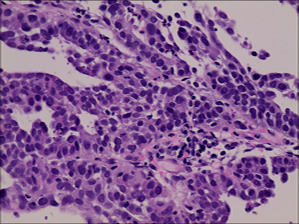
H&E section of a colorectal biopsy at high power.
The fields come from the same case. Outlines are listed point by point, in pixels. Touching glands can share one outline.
Tumor epithelium in the picture above:
0,0 0,40 45,51 60,34 86,50 68,58 77,70 116,86 79,92 54,75 0,69 0,210 75,202 88,223 225,223 222,193 247,211 274,195 264,159 243,157 217,173 189,173 197,214 175,217 154,200 165,187 129,162 174,126 245,128 221,109 231,102 298,138 298,77 249,77 211,20 204,28 180,21 184,53 159,13 128,0
271,157 272,171 274,172 279,168 282,171 283,180 286,180 286,174 288,172 298,168 297,159 287,156
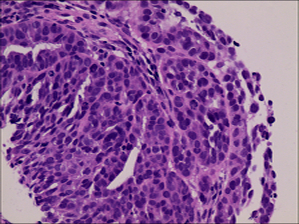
Tumor epithelium in the picture above:
0,27 0,127 7,115 16,126 6,159 47,223 268,223 271,101 209,15 139,0 184,132 172,138 126,59 102,65 61,24
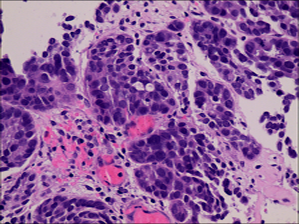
Tumor epithelium in the picture above:
79,30 59,40 51,38 41,57 27,60 20,75 7,59 0,59 0,170 21,165 31,153 35,140 30,138 33,125 28,110 49,108 53,87 66,81 67,73 74,73 69,44
0,199 0,223 111,223 100,202 62,196 47,199 26,218 13,217 30,193 33,176 26,173
92,51 87,84 106,123 122,123 128,113 166,112 174,103 160,84 135,69 129,38 103,40
115,0 106,0 107,1 106,4 103,3 98,7 96,10 97,19 99,21 103,21 104,15 110,8 112,8 114,10 118,9 118,6 115,2
134,144 130,155 142,164 136,172 146,190 169,201 176,219 189,218 197,223 201,210 211,213 212,219 226,214 226,205 214,187 223,172 204,153 202,134 188,132 183,123 170,122 146,142
148,35 144,44 149,61 166,73 167,78 174,87 185,88 187,80 185,64 187,59 183,44 175,45 170,40 169,34 164,30
204,0 211,14 240,17 241,28 253,36 241,54 235,38 205,20 193,23 194,40 220,76 247,97 260,93 259,79 268,78 287,110 298,96 298,0
197,81 194,98 196,104 202,109 201,121 207,122 220,134 234,140 243,153 251,158 257,153 257,150 248,137 242,135 232,126 234,105 228,91 207,79
265,112 262,115 261,120 266,119 267,120 267,127 269,129 269,132 271,133 273,132 278,135 279,139 277,143 278,144 278,148 280,147 280,140 283,135 283,130 284,129 283,115 276,114 272,116 269,113
Impression: adenocarcinoma.